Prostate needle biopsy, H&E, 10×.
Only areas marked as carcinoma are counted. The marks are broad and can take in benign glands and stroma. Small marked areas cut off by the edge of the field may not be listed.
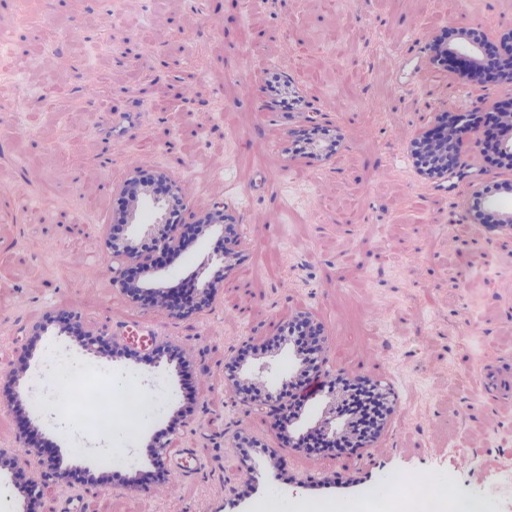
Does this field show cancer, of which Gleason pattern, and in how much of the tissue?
No carcinoma. Benign prostate.